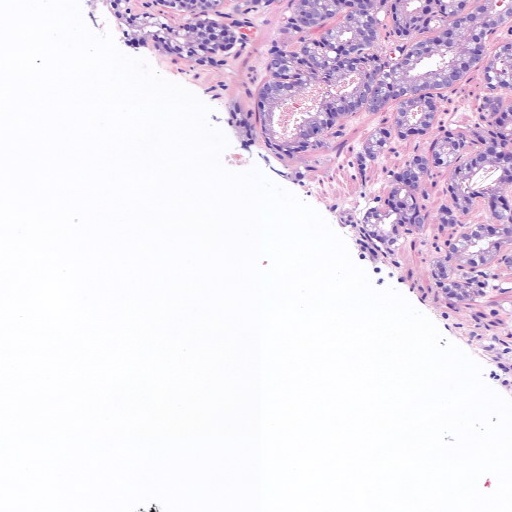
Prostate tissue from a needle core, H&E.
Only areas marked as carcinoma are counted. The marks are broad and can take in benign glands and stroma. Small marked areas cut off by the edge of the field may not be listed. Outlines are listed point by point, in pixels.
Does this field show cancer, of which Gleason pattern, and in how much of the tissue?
Yes: adenocarcinoma, Gleason pattern 3.
Pattern 3 in nearly all of the tissue.
Pattern 3:
83,0 223,103 209,118 238,168 255,154 313,198 378,287 405,287 511,393 511,0